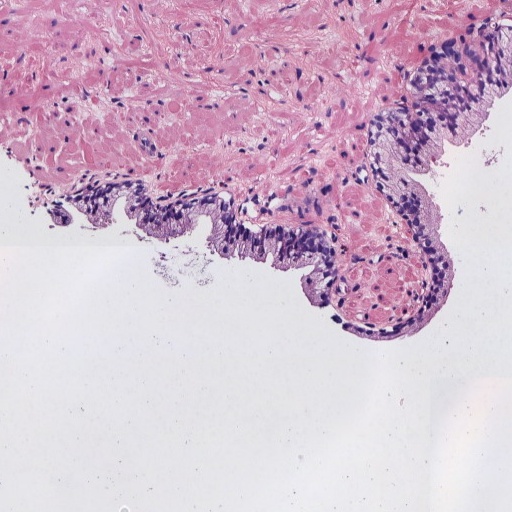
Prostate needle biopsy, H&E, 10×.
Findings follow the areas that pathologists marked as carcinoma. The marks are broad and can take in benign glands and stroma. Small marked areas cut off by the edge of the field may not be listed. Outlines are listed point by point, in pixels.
Benign prostatic tissue; no carcinoma.